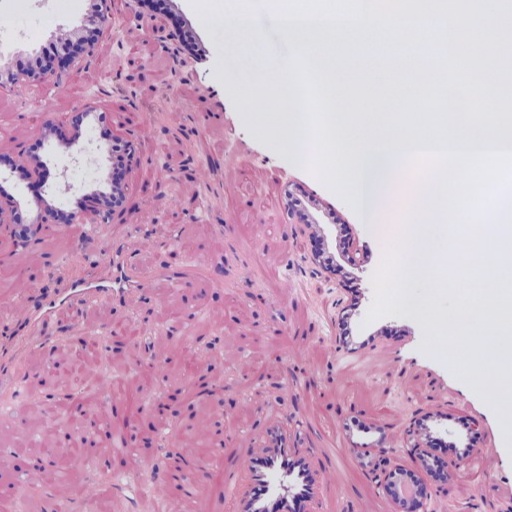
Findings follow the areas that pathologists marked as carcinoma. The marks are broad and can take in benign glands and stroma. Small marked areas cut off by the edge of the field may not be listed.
Prostate biopsy, hematoxylin and eosin, 10×.
No carcinoma. Benign prostate.